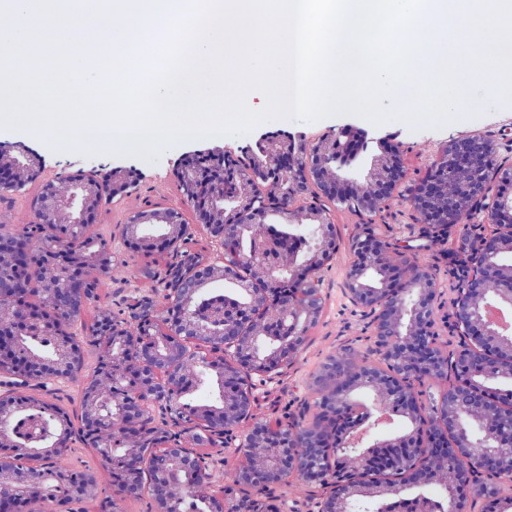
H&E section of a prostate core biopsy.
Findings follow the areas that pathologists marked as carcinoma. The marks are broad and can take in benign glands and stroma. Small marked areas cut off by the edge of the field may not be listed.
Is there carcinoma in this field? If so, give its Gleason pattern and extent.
Yes: prostatic adenocarcinoma, Gleason pattern 3.
Pattern 3 in nearly all of the tissue.